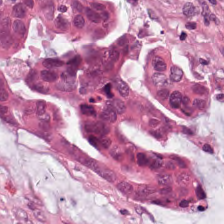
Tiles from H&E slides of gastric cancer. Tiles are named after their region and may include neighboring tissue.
Tissue class: tumor epithelium.
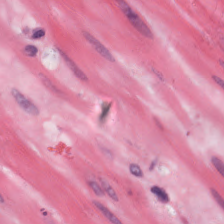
Tissue class: smooth muscle.
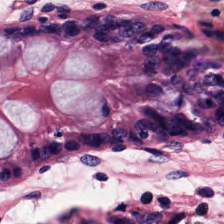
Tissue class: normal gastric mucosa.
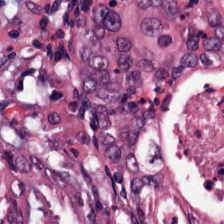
Tissue class: tumor epithelium.